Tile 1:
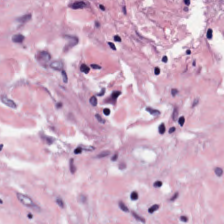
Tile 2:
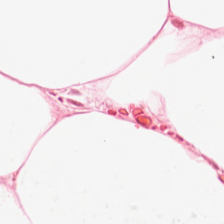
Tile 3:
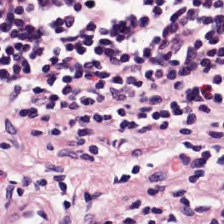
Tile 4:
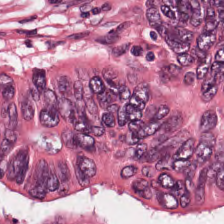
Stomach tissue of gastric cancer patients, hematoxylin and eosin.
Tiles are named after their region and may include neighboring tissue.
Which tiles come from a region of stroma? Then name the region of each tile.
Tile 1.
Tile 1: stroma.
Tile 2: adipose tissue.
Tile 3: lymphocyte aggregate.
Tile 4: tumor epithelium.